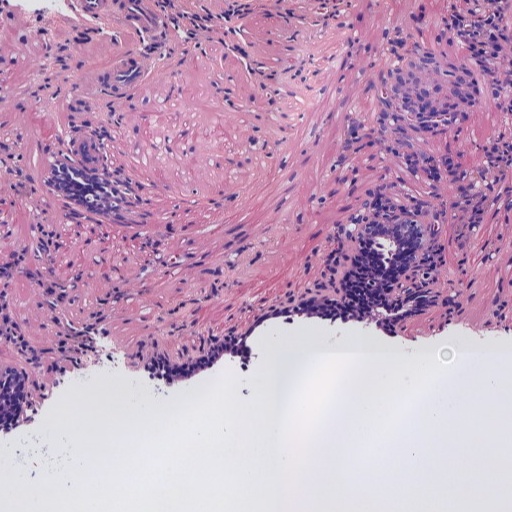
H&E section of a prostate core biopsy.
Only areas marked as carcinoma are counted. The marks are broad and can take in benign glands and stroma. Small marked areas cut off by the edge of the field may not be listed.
No carcinoma. Benign prostate.